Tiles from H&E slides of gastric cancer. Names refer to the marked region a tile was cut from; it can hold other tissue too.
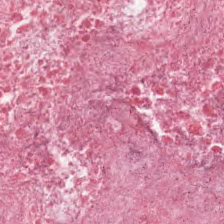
Tissue type: debris.
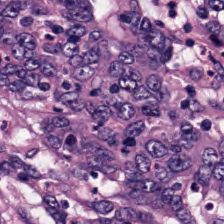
Tissue type: tumor epithelium.